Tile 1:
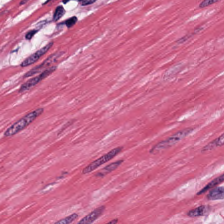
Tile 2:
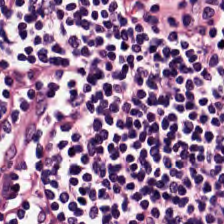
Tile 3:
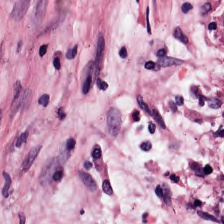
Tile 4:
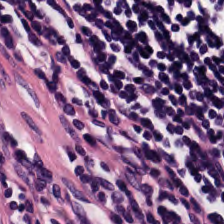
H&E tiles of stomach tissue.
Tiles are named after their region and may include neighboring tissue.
Tile 1: muscle.
Tile 2: lymphocyte aggregate.
Tile 3: stroma.
Tile 4: lymphocyte aggregate.